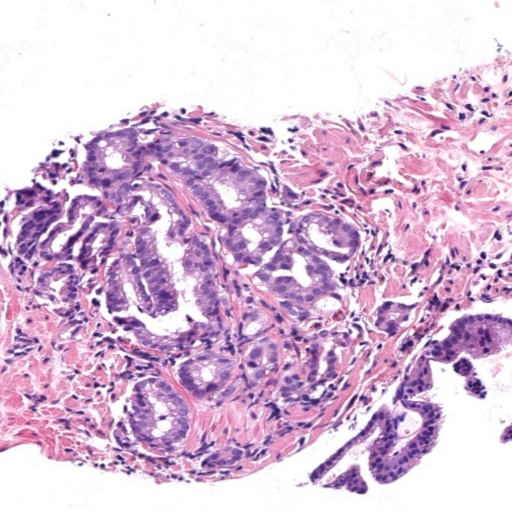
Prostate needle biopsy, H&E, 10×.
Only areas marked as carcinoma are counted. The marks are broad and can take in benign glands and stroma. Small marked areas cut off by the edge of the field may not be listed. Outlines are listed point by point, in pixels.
Adenocarcinoma, Gleason pattern 3 in about 25% of the tissue.
Pattern 3:
108,130 84,146 81,171 92,194 122,220 136,252 112,259 105,276 112,322 150,365 128,395 126,423 149,452 172,453 188,447 187,399 216,402 235,377 249,389 274,380 274,310 324,302 338,270 358,258 363,239 340,215 299,205 248,209 223,219 207,240 192,241 190,216 165,181 135,177 135,135